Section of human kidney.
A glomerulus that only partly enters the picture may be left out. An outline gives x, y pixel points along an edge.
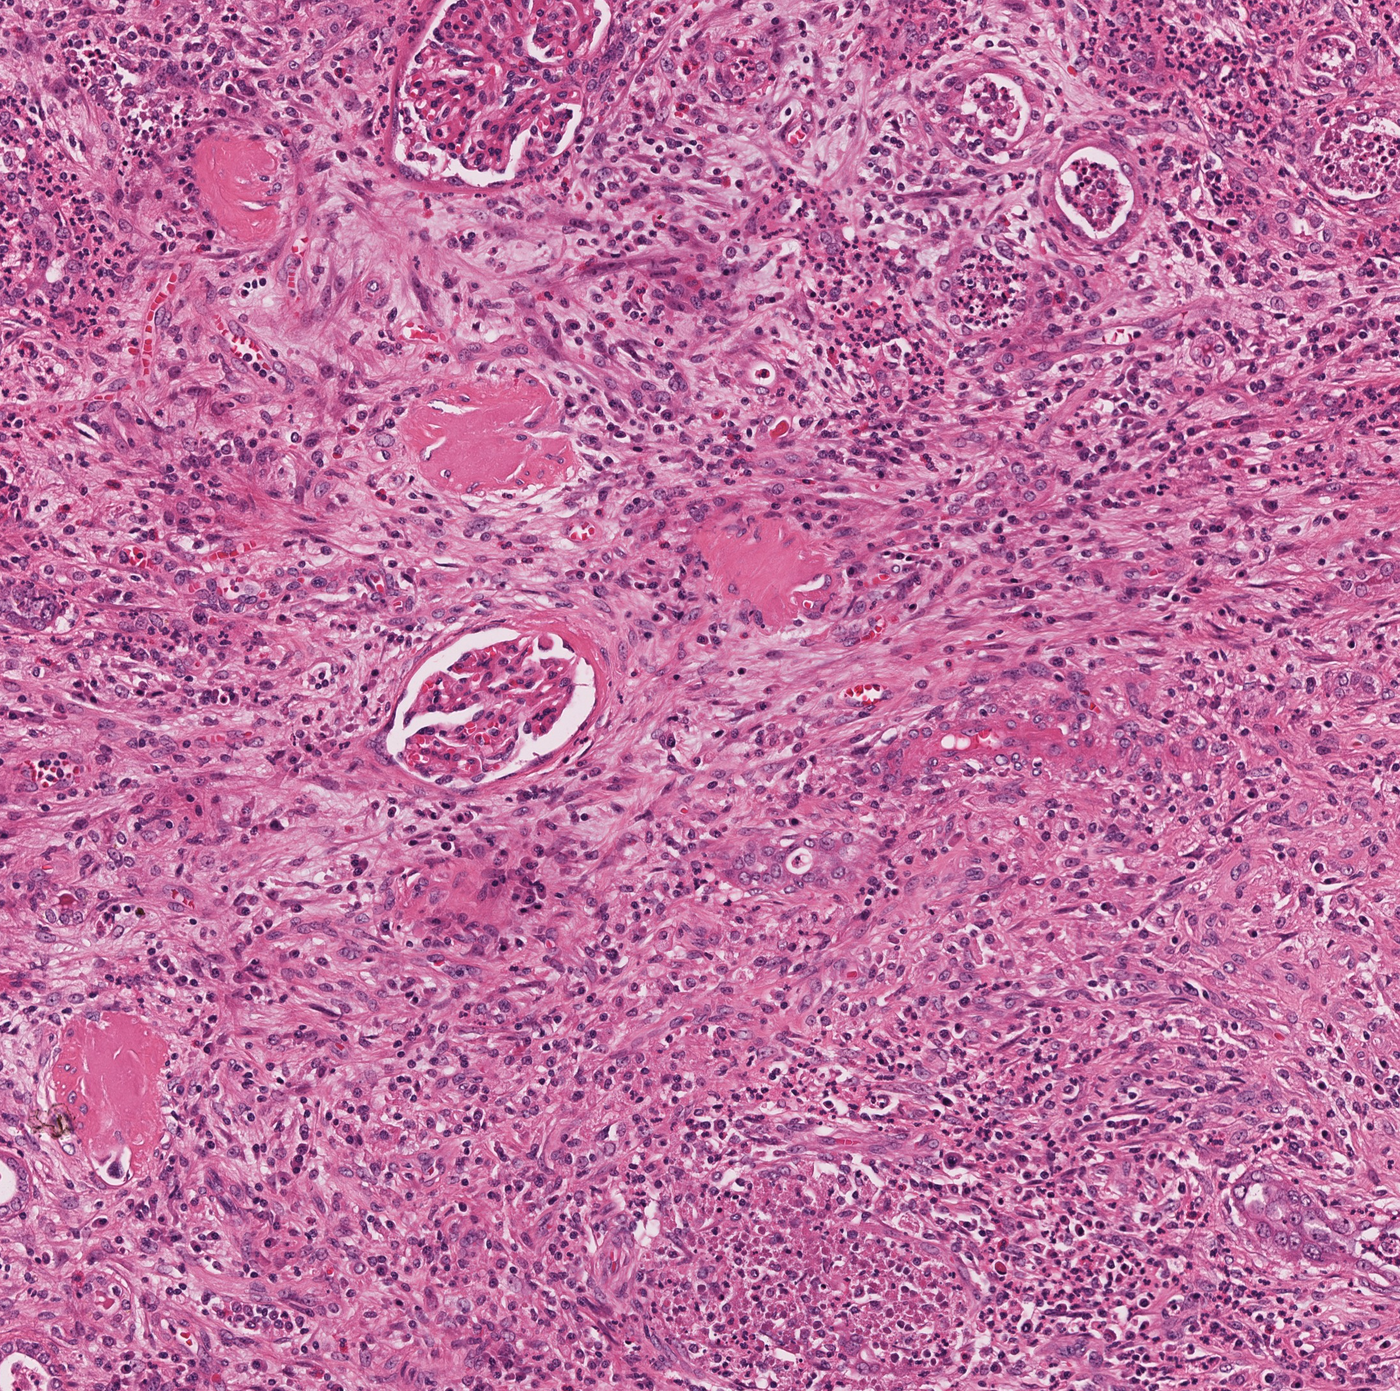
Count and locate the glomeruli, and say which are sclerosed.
6 glomeruli: 2 normal and 4 sclerosed.
Sclerosed:
- 104,1004 43,1092 66,1195 169,1171 189,1066
- 234,106 196,140 185,196 199,243 249,261 292,227 302,175 285,125
- 385,441 416,503 477,529 545,523 584,467 566,401 496,369 429,387
- 700,517 685,549 696,582 720,609 782,633 819,632 849,613 851,578 838,547 810,526 743,511
Normal:
- 432,0 406,37 378,140 398,191 461,200 556,182 591,140 617,0 (cut by the edge)
- 586,628 504,612 433,639 394,684 381,749 417,810 494,810 548,790 602,748 625,682